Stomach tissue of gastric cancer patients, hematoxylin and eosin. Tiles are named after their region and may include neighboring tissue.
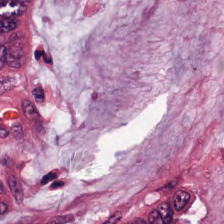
Tissue class: mucus.
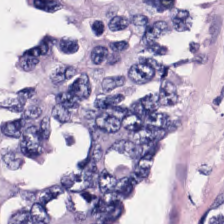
Tissue class: tumor epithelium.
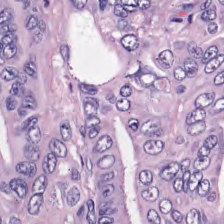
Tissue class: tumor epithelium.
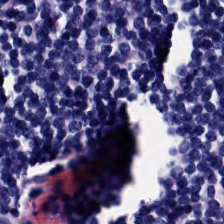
Tissue class: lymphocyte aggregate.
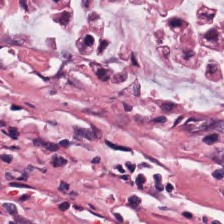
Tissue class: stroma.
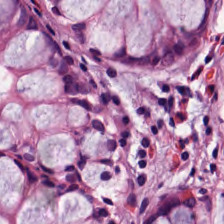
Tissue class: normal mucosa.
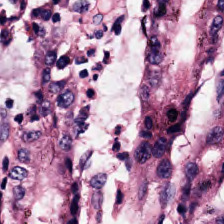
Tissue class: tumor epithelium.
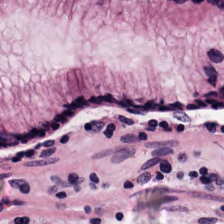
Tissue class: normal mucosa.